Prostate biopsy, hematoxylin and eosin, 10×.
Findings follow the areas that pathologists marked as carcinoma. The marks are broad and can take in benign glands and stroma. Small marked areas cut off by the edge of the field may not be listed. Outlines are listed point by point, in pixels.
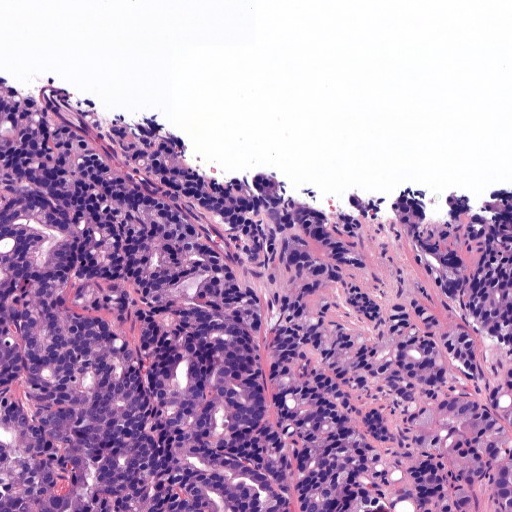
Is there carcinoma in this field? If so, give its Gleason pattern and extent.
Yes: adenocarcinoma, Gleason pattern 4.
Pattern 4 in about 20% of the tissue.
Cribriform pattern: absent.
Pattern 4:
2,196 0,511 197,511 133,350 99,320 57,316 78,226 41,192